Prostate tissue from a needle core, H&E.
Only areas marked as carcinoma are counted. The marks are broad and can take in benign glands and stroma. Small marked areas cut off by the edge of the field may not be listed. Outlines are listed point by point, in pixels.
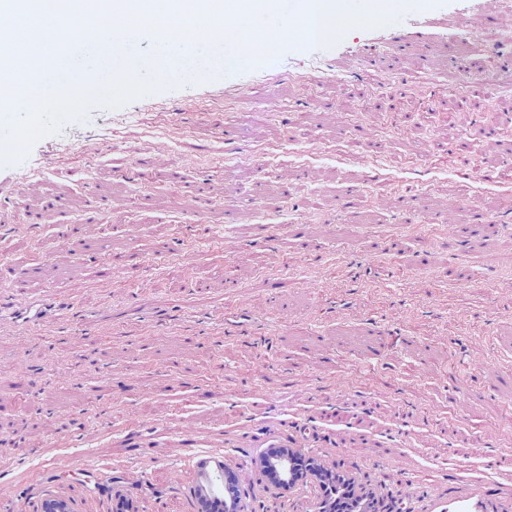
Benign prostatic tissue; no carcinoma.